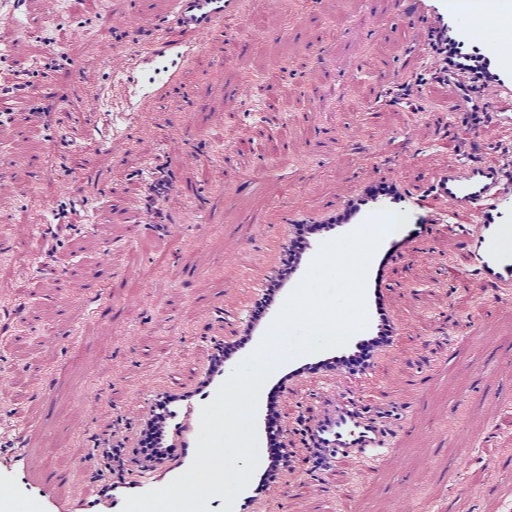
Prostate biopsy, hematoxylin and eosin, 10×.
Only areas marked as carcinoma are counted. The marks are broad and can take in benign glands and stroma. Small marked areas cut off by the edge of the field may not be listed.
No carcinoma. Benign prostate.